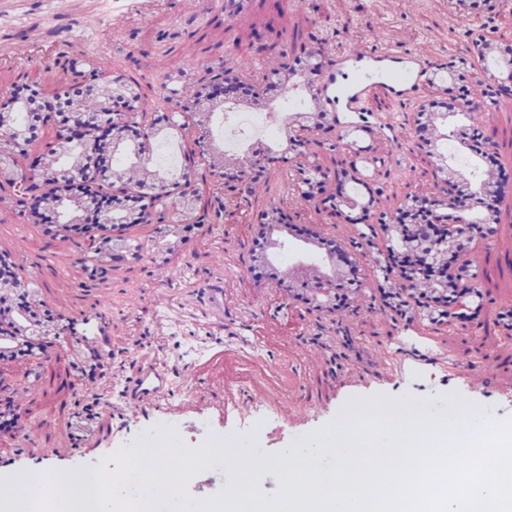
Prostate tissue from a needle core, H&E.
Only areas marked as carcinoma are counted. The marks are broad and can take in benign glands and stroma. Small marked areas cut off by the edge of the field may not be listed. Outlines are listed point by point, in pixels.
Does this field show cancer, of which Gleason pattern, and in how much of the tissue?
Yes: prostatic adenocarcinoma, Gleason pattern 4.
Pattern 4 in about 55% of the tissue.
No cribriform glands.
Pattern 4:
(5, 237) (0, 237) (0, 437) (25, 426) (32, 414) (32, 401) (17, 394) (9, 380) (43, 355) (53, 360) (58, 377) (54, 406) (61, 417) (82, 413) (110, 396) (128, 361) (117, 325) (102, 317) (75, 319) (60, 311) (19, 272)
(511, 0) (424, 0) (478, 32) (434, 64) (356, 56) (194, 118) (205, 80) (179, 68) (147, 84) (95, 74) (55, 93) (13, 78) (0, 90) (0, 206) (81, 254) (140, 235) (154, 213) (148, 246) (190, 258) (208, 248) (221, 186) (279, 176) (312, 190) (312, 203) (275, 199) (253, 214) (244, 287) (299, 321) (305, 370) (340, 384) (360, 360) (338, 327) (372, 303) (449, 333) (493, 301) (481, 243) (511, 244)